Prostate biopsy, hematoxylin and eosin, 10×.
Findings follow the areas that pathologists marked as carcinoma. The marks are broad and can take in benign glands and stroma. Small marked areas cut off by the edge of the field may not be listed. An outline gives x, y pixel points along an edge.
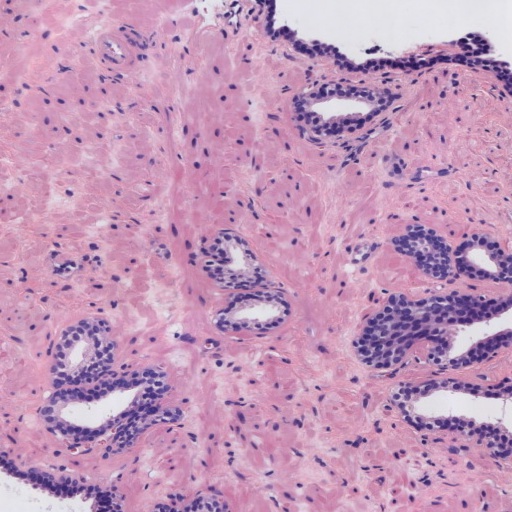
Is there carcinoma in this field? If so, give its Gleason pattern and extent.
No carcinoma. Benign prostate.